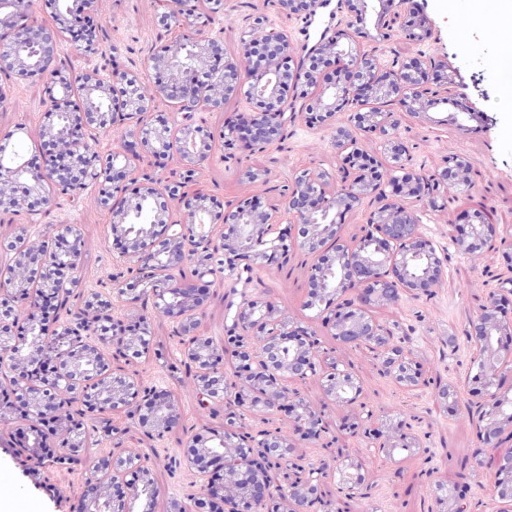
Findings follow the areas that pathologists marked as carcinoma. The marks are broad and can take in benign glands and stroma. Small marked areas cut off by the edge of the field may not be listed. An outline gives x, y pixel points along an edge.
Prostate needle biopsy, H&E, 10×.
Diagnosis: prostatic adenocarcinoma
Gleason pattern 4: about 55% of the tissue
Gleason pattern 3: under 5% of the tissue
No cribriform glands.
Pattern 4:
60,64 46,80 55,96 21,127 0,127 0,457 51,511 186,511 159,489 145,459 105,439 77,407 100,373 128,371 172,391 196,425 229,426 277,482 283,511 307,511 319,498 321,461 297,460 326,443 322,421 250,349 220,356 202,324 206,285 175,270 126,271 106,247 151,113 145,83 120,54
255,23 243,31 236,93 207,149 211,176 241,186 223,215 217,251 230,262 280,261 300,273 367,208 398,202 386,180 392,167 414,158 409,135 423,130 416,123 429,107 434,73 417,58 398,68 398,53 378,53 361,39 336,43 307,67 287,130 295,46 283,31
511,212 503,256 488,266 440,251 447,282 429,304 371,272 323,319 330,335 376,351 390,397 364,442 409,482 400,498 418,498 425,511 471,511 478,460 511,440
Pattern 3:
96,0 39,0 45,7 38,25 26,38 0,53 0,121 20,91 45,80 65,58 95,52 103,46 103,32 91,18